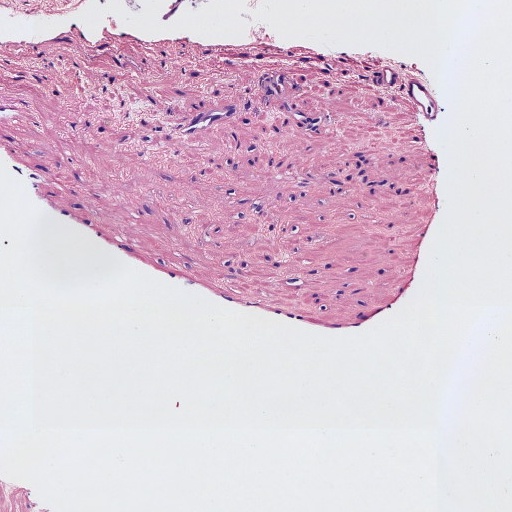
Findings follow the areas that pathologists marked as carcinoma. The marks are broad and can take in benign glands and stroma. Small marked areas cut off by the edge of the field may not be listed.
Prostate needle biopsy, H&E, 10×.
Benign prostatic tissue; no carcinoma.